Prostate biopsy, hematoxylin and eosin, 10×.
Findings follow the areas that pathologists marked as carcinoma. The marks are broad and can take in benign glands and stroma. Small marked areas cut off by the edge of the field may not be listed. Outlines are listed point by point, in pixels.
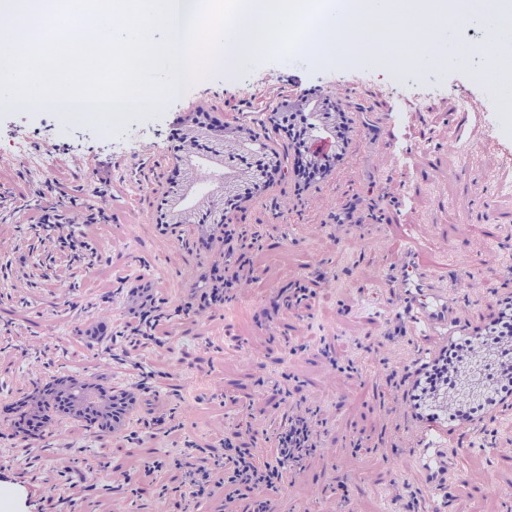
Prostatic adenocarcinoma, Gleason pattern 4 in under 5% and pattern 5 in under 5% of the tissue.
Pattern 4:
151,280 130,287 107,316 68,324 66,338 70,342 93,347 94,372 91,375 62,372 49,382 42,377 28,377 17,395 0,405 1,417 6,421 2,425 4,435 13,441 23,436 30,436 34,442 43,441 51,436 52,424 63,419 89,425 95,433 111,435 126,432 134,425 141,393 127,392 118,384 122,372 104,369 103,343 117,321 144,316 152,309 158,294
Pattern 5:
163,427 160,432 164,439 178,435 188,448 205,457 197,461 175,459 172,466 179,470 158,489 158,504 172,497 175,502 171,511 204,511 224,494 214,511 275,511 284,478 282,466 270,462 265,456 255,455 238,436 221,435 217,441 205,445 202,436 195,434 194,426 182,420